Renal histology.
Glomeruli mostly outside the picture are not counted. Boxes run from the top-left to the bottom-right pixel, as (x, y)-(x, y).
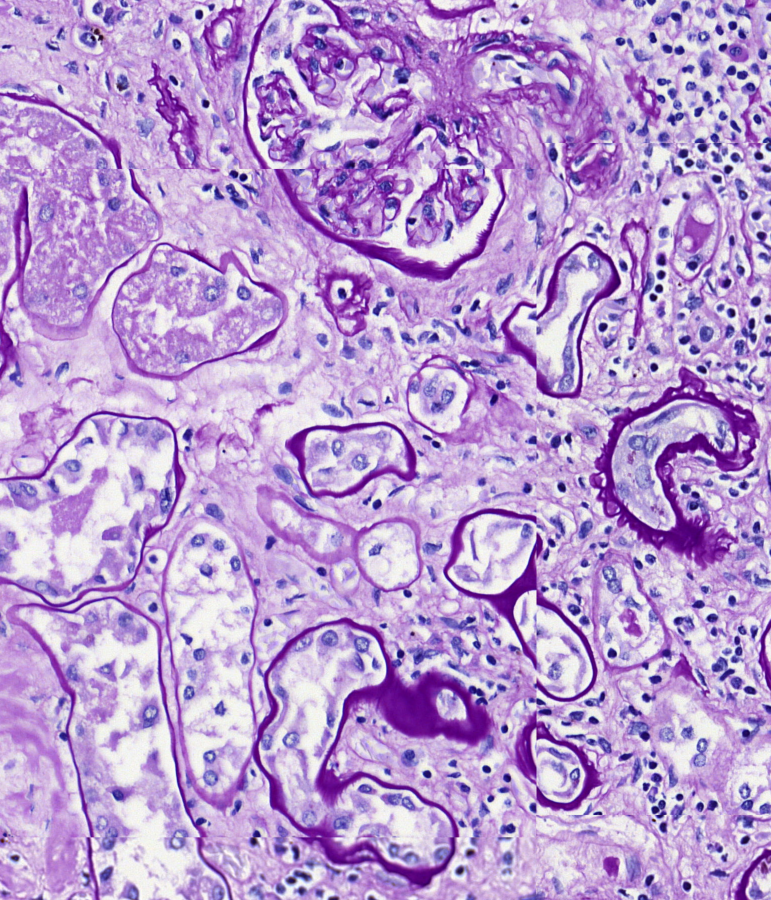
Non-sclerosed glomerulus: (225, 4)-(510, 290)
One non-sclerosed glomerulus.